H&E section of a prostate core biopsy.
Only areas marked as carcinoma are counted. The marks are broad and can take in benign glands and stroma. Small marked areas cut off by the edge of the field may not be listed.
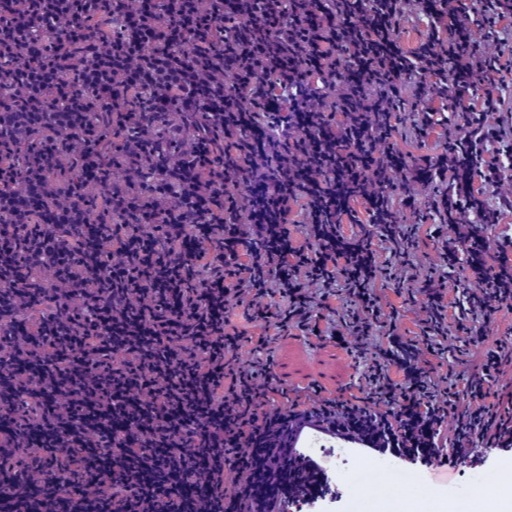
Diagnosis: adenocarcinoma of the prostate
Gleason pattern 5: nearly all of the tissue